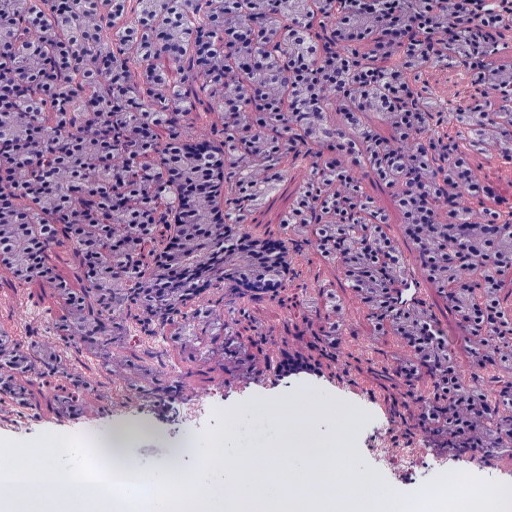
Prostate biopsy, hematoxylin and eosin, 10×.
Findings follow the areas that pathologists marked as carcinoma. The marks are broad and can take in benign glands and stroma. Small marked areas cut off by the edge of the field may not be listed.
Adenocarcinoma, Gleason pattern 5 in nearly all of the tissue.